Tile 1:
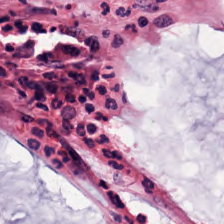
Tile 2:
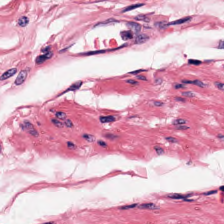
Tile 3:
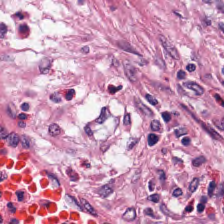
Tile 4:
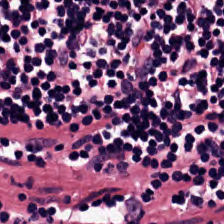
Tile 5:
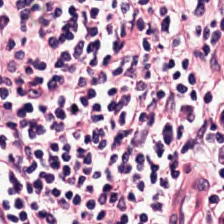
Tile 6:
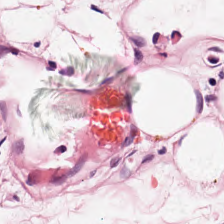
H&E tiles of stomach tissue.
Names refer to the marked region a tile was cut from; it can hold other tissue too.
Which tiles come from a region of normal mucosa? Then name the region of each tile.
None of them.
Tile 1: mucus.
Tile 2: muscle.
Tile 3: stroma.
Tile 4: lymphocyte aggregate.
Tile 5: lymphocyte aggregate.
Tile 6: adipose tissue.